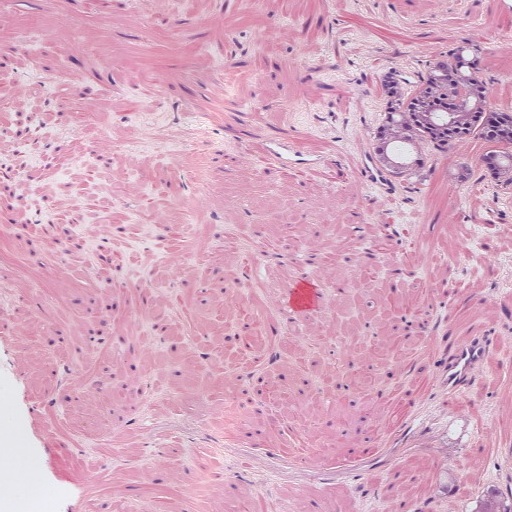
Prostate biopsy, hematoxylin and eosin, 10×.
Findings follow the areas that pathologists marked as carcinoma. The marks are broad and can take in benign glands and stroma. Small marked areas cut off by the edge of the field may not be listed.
Adenocarcinoma, Gleason pattern 4 in about 5% of the tissue.
No cribriform glands.